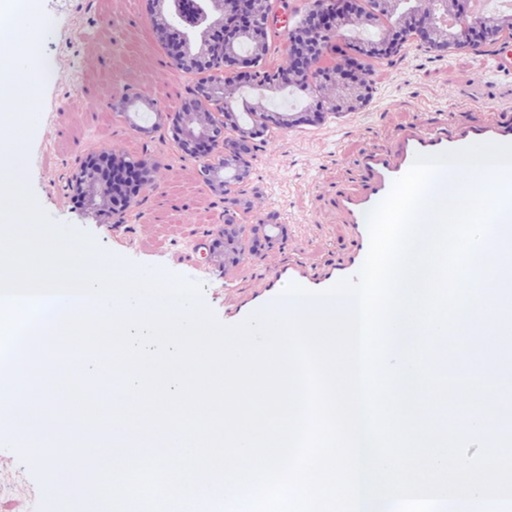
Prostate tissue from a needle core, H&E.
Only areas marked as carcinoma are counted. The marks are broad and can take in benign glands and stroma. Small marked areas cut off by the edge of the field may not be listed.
Prostatic adenocarcinoma, Gleason pattern 4 in about 50% of the tissue.
Cribriform pattern: absent.